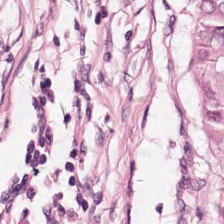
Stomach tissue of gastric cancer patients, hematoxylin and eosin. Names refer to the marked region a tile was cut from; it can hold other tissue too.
Stroma.
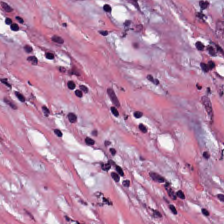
Stroma.
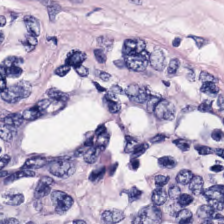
Tumor epithelium.
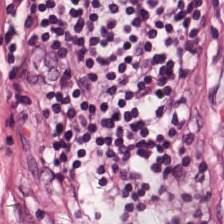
Lymphocyte aggregate.